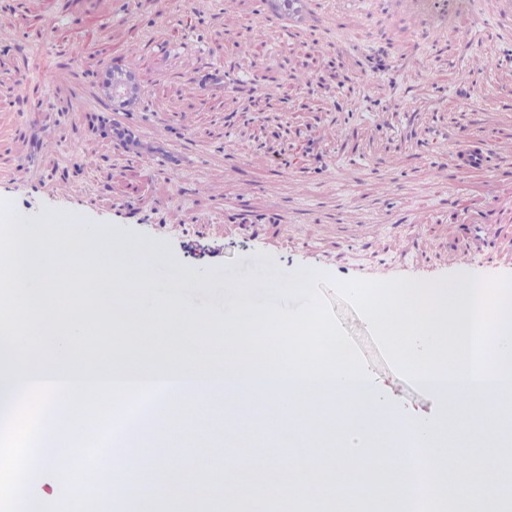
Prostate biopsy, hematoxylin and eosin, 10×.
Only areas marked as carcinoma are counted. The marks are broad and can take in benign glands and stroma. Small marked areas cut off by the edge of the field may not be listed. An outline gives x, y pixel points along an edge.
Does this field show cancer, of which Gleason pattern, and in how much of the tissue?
Yes: prostatic adenocarcinoma, Gleason pattern 3.
Pattern 3 in under 5% of the tissue.
Pattern 3:
(110, 60) (104, 66) (100, 84) (98, 85) (98, 95) (104, 102) (111, 102) (117, 107) (119, 106) (122, 110) (125, 109) (127, 111) (122, 115) (124, 115) (133, 107) (133, 103) (142, 93) (144, 83) (143, 80) (131, 70) (127, 70)